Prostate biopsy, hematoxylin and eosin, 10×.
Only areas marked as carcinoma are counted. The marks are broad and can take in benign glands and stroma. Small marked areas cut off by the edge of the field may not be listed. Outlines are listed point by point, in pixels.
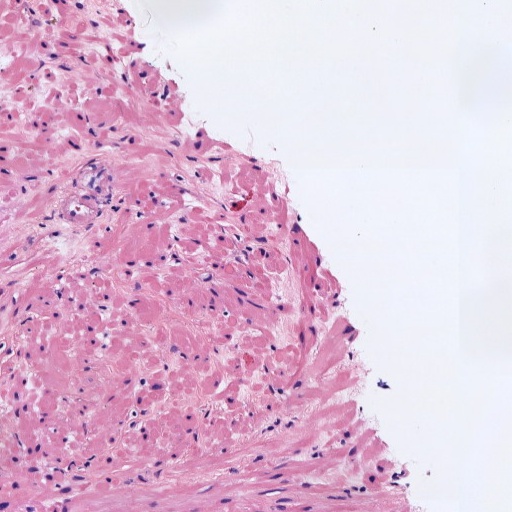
No carcinoma. Benign prostate.